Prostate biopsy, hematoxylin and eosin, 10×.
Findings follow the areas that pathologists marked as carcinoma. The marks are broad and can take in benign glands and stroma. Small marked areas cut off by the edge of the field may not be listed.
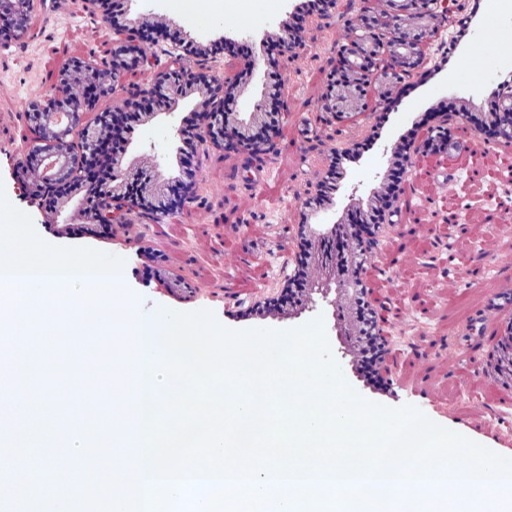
Prostatic adenocarcinoma, Gleason pattern 3 in under 5% and pattern 4 in under 5% of the tissue.